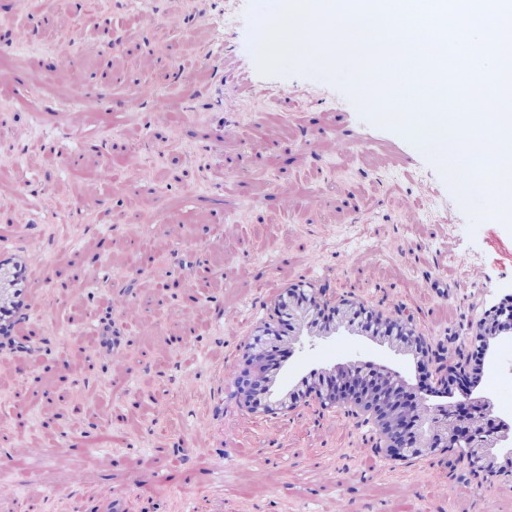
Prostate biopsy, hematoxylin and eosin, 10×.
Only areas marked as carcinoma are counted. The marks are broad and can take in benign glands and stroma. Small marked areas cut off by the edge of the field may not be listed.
No carcinoma. Benign prostate.